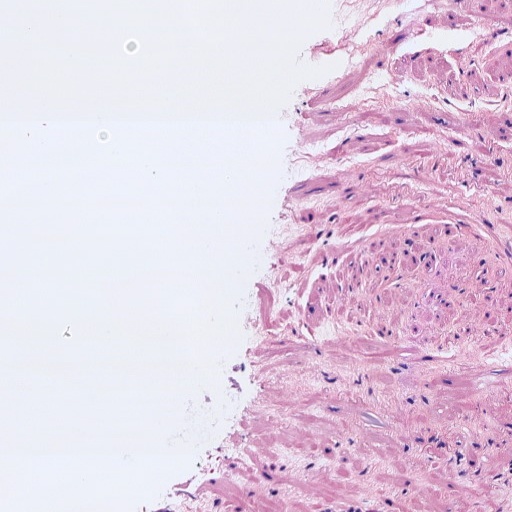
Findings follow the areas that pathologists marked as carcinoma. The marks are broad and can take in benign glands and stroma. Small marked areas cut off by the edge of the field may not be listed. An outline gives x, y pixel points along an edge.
Prostate tissue from a needle core, H&E.
No carcinoma. Benign prostate.